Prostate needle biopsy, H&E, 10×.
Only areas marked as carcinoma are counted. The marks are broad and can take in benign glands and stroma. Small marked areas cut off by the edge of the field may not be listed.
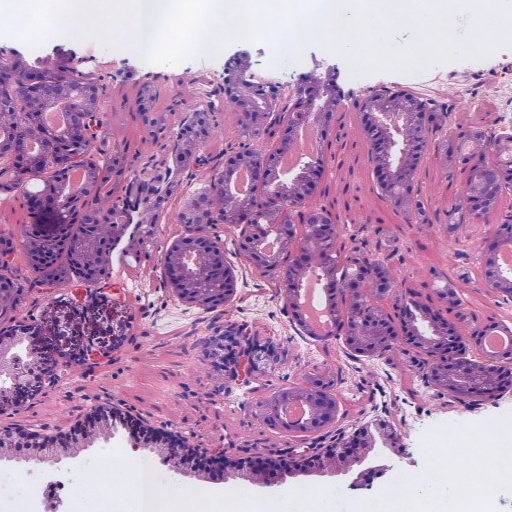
Prostatic adenocarcinoma, Gleason pattern 3 in about 80% of the tissue.